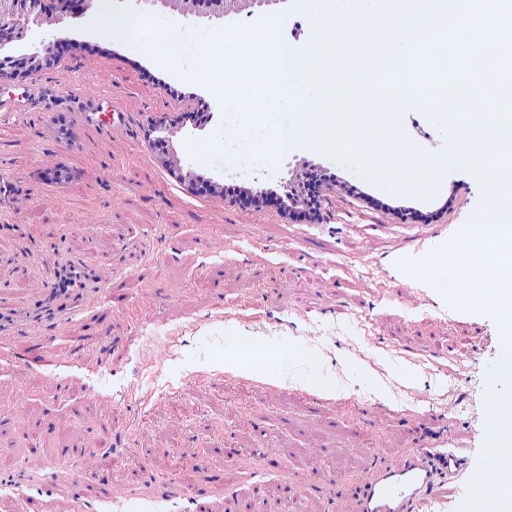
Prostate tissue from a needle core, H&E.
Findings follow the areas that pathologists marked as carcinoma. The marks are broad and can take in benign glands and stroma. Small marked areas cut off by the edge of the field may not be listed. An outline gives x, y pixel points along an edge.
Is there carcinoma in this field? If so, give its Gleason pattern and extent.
Benign prostatic tissue; no carcinoma.